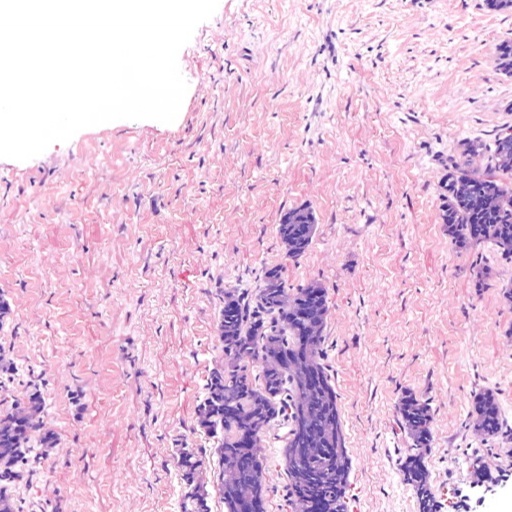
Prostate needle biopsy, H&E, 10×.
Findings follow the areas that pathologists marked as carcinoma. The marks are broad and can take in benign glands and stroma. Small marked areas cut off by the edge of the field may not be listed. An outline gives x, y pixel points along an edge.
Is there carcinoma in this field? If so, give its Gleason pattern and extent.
Yes: prostatic adenocarcinoma, Gleason pattern 5.
Pattern 5 in about 20% of the tissue.
Pattern 5:
38,379 25,381 17,388 11,411 0,418 0,511 23,511 3,480 29,459 36,437 32,429 51,411 45,386
311,201 284,212 276,223 282,238 281,258 276,265 263,268 257,316 242,340 242,303 228,289 218,288 222,306 218,330 229,383 226,387 222,373 211,368 206,400 197,402 192,411 204,438 218,452 216,493 228,511 265,511 260,454 263,432 279,413 271,401 287,390 292,379 300,403 282,453 281,473 299,497 296,511 348,511 343,499 352,487 352,464 341,432 333,377 318,361 329,308 325,279 290,287 299,261 318,231 318,216
401,384 397,400 397,418 416,451 411,455 426,463 432,447 431,424 435,411 433,407 418,401 407,385
511,133 497,145 481,135 462,137 454,149 434,152 425,160 426,165 443,172 435,179 441,194 435,199 437,236 449,243 457,256 466,250 476,305 491,291 491,270 477,249 479,242 499,245 504,250 501,263 508,261 511,266
482,387 479,388 473,396 472,410 474,420 471,432 472,435 480,441 496,440 504,430 501,431 503,415 494,392 488,388